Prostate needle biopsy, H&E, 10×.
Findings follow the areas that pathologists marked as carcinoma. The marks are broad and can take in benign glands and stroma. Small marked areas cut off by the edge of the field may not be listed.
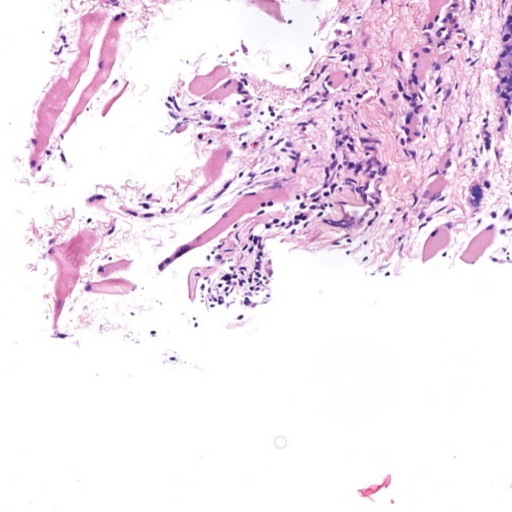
Diagnosis: prostatic adenocarcinoma
Gleason pattern 5: under 5% of the tissue